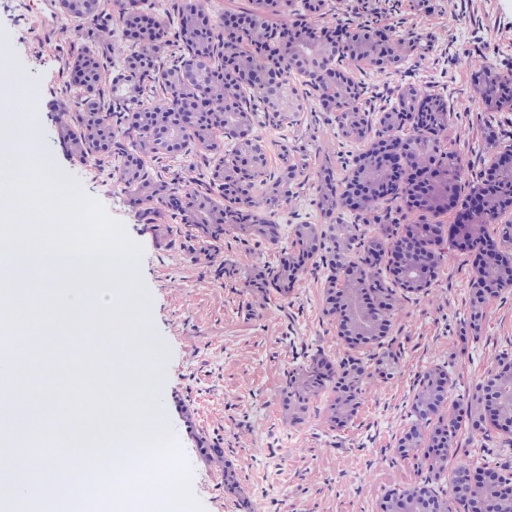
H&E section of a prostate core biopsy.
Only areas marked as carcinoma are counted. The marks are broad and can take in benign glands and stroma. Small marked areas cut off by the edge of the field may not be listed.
Adenocarcinoma of the prostate, Gleason pattern 4 in nearly all of the tissue.
Cribriform pattern: absent.